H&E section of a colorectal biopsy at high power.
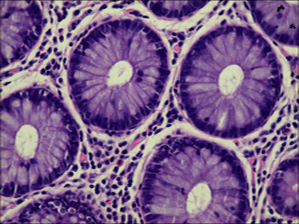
The tissue shows benign colorectal glands without dysplasia.